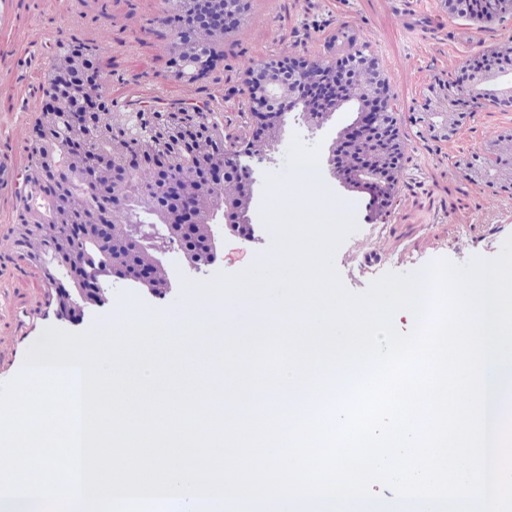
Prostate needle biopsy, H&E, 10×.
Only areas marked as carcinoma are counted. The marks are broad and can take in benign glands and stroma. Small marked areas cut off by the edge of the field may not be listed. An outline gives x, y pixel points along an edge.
Diagnosis: adenocarcinoma
Gleason pattern 4: about 75% of the tissue
No cribriform glands.
Pattern 4:
0,121 0,218 9,189 4,255 37,266 35,253 49,246 82,270 80,245 90,241 113,270 161,294 161,272 119,208 148,203 193,258 210,259 211,190 224,190 232,225 251,231 250,170 237,159 270,145 293,106 305,105 314,126 361,100 363,120 334,163 373,193 381,218 400,214 409,168 427,157 453,188 511,198 511,0 376,0 403,28 402,103 393,48 362,0 152,0 125,35 60,25 19,52 18,76 45,78 12,178